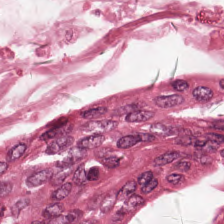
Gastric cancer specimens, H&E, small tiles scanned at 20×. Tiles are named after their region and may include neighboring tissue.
Tissue type: tumor epithelium.